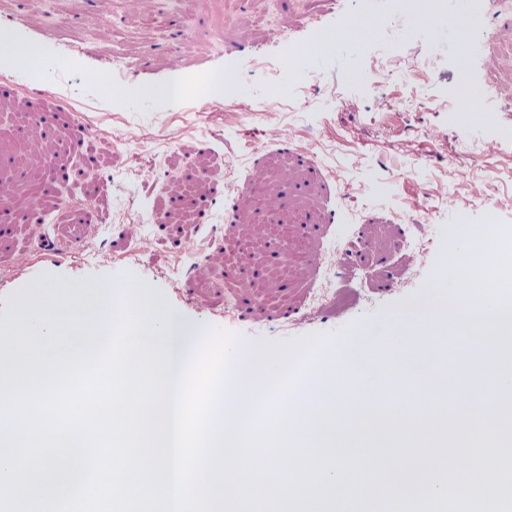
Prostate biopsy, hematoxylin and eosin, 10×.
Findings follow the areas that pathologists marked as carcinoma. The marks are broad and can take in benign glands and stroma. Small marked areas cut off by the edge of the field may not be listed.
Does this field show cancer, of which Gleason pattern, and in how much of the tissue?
Benign prostatic tissue; no carcinoma.